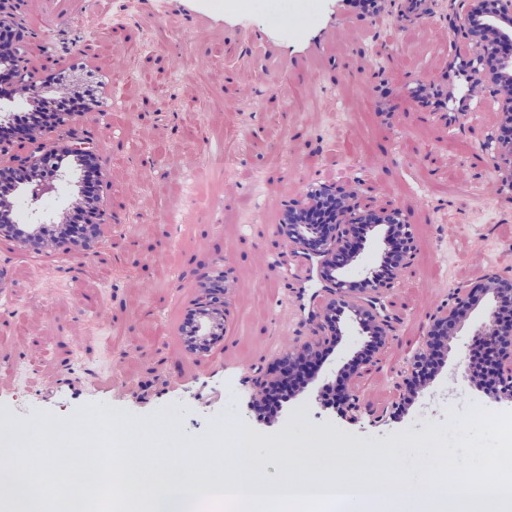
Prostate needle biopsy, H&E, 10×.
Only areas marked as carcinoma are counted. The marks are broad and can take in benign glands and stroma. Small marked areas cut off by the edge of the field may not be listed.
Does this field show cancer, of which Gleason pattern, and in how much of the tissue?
No carcinoma. Benign prostate.